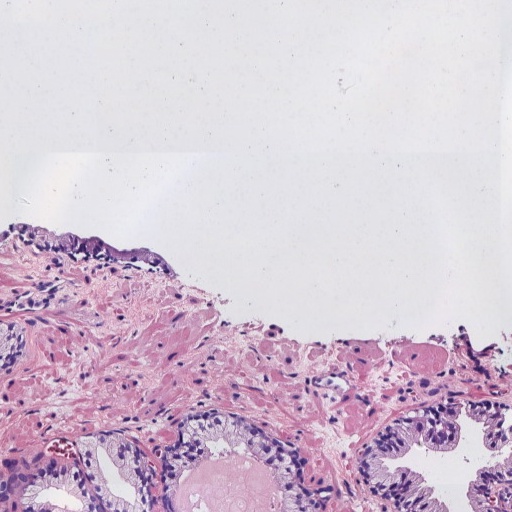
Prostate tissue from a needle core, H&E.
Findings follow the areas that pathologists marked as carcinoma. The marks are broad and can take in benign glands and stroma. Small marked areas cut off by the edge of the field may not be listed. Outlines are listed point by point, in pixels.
No carcinoma. Benign prostate.